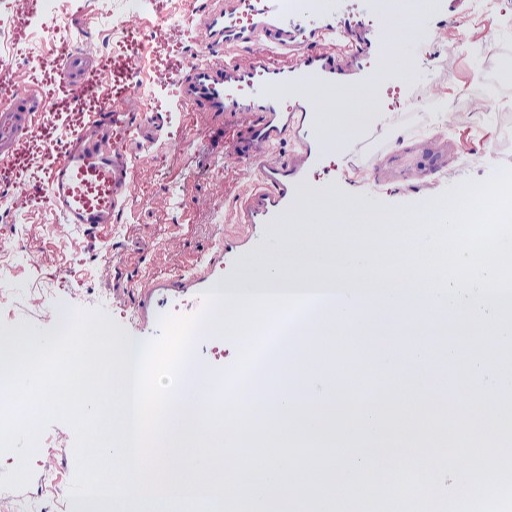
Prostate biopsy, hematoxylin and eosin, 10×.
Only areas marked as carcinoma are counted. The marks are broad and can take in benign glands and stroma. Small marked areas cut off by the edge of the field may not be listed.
Benign prostatic tissue; no carcinoma.